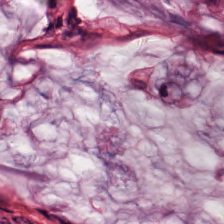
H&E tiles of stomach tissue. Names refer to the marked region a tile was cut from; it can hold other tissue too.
Tissue class: mucin.
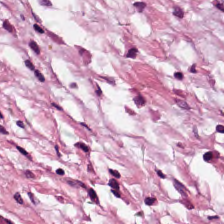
Tissue class: stroma.
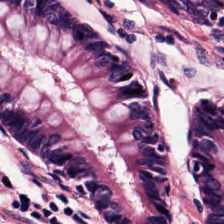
Tissue class: normal gastric mucosa.
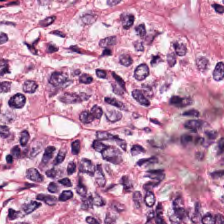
Tissue class: tumor epithelium.